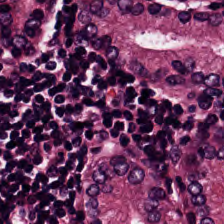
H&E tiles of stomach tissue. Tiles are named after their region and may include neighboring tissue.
Lymphocyte aggregate.
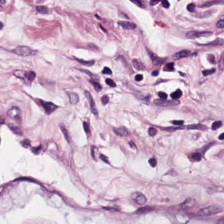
Stroma.
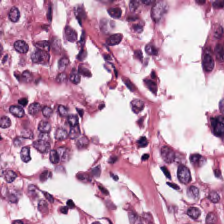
Tumor epithelium.
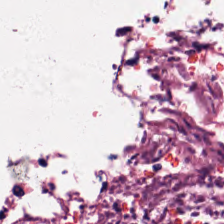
Debris.
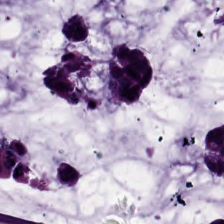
Mucus.
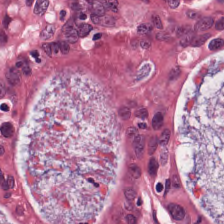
Tumor epithelium.